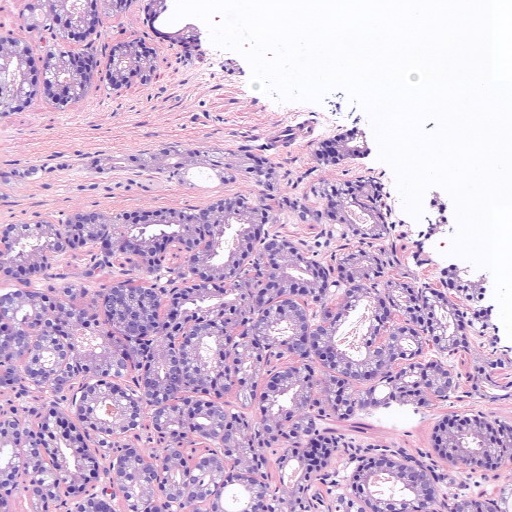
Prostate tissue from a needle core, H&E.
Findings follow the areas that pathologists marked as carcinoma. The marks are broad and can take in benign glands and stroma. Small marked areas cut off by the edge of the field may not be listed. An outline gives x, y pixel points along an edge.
Prostatic adenocarcinoma, Gleason pattern 3 in about 85% of the tissue.
Pattern 3:
442,194 412,228 332,156 0,219 0,511 511,511 511,344 489,277 436,259
0,145 156,95 198,62 203,31 192,20 163,28 170,0 0,0